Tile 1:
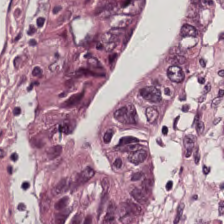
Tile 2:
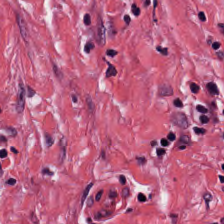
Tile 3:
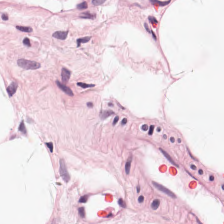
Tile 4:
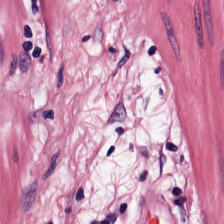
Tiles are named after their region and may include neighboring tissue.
Gastric cancer specimens, H&E, small tiles scanned at 20×.
Tile 1: tumor epithelium.
Tile 2: stroma.
Tile 3: adipose tissue.
Tile 4: muscle.